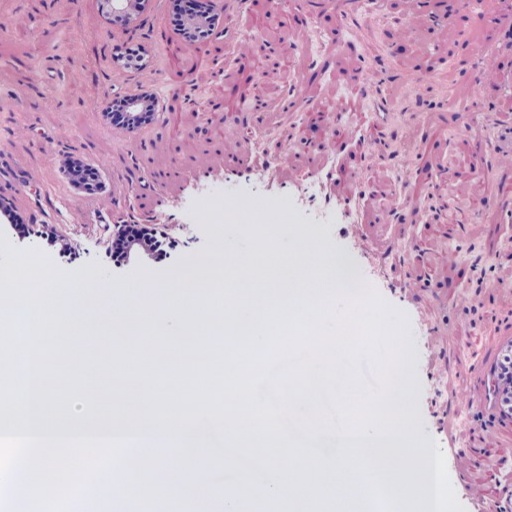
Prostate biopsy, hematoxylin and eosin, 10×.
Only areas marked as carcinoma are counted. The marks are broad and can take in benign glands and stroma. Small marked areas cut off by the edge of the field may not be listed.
No carcinoma. Benign prostate.